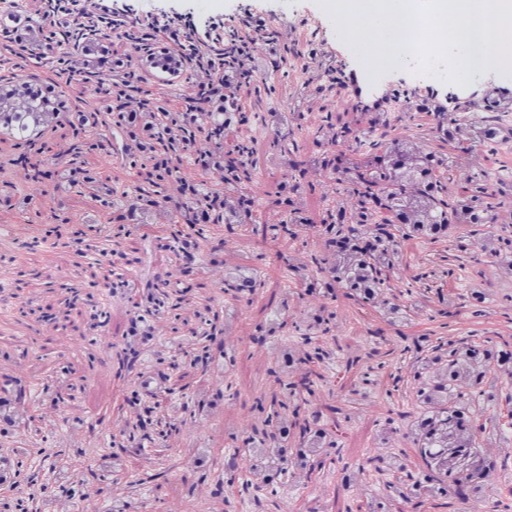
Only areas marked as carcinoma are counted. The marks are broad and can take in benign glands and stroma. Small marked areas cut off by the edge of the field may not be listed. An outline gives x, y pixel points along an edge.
Prostate biopsy, hematoxylin and eosin, 10×.
Adenocarcinoma of the prostate, Gleason pattern 5 in nearly all of the tissue.
Pattern 5:
(0, 0) (0, 511) (511, 511) (511, 121) (262, 94)